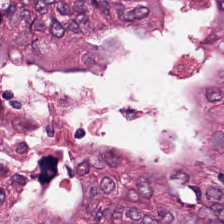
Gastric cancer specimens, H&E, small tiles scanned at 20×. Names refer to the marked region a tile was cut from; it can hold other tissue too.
Region of tumor epithelium.
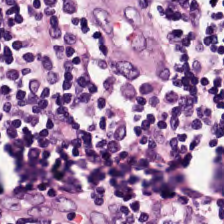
Region of lymphocyte aggregate.
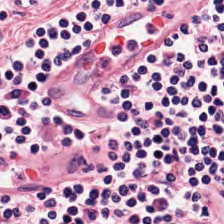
Region of lymphocyte aggregate.
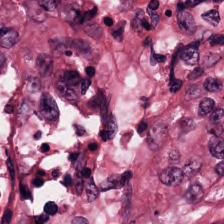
Region of tumor epithelium.